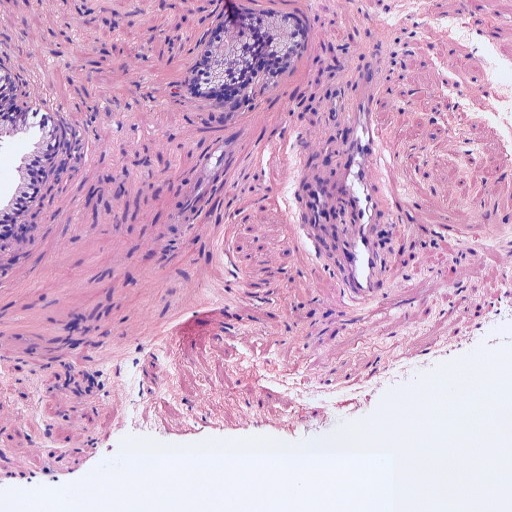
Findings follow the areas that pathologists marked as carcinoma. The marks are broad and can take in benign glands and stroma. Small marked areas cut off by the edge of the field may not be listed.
Prostate biopsy, hematoxylin and eosin, 10×.
Benign prostatic tissue; no carcinoma.